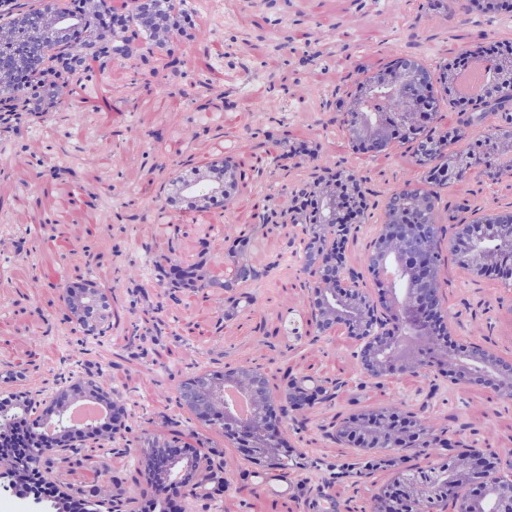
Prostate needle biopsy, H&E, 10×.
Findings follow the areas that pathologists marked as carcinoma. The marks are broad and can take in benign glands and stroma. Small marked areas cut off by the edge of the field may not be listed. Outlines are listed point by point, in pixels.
Diagnosis: adenocarcinoma
Gleason pattern 3: about 60% of the tissue
Pattern 3:
(511, 0) (457, 0) (507, 24) (445, 55) (423, 81) (402, 50) (369, 58) (345, 83) (344, 136) (320, 175) (313, 142) (269, 146) (248, 167) (208, 160) (185, 171) (175, 200) (190, 219) (267, 192) (226, 269) (209, 267) (203, 221) (181, 268) (152, 269) (148, 297) (124, 316) (94, 274) (58, 279) (52, 305) (78, 373) (34, 409) (0, 390) (0, 475) (142, 424) (117, 383) (128, 367) (161, 366) (196, 341) (179, 315) (190, 295) (223, 287) (211, 335) (224, 344) (257, 330) (270, 280) (305, 266) (330, 336) (356, 341) (351, 363) (319, 382) (245, 359) (187, 376) (181, 395) (196, 422) (148, 454) (140, 487) (170, 502) (212, 487) (211, 506) (234, 489) (235, 454) (267, 468) (229, 511) (309, 498) (308, 511) (348, 511) (365, 483) (375, 511) (511, 511)
(0, 0) (0, 72) (7, 74) (17, 102) (40, 118) (55, 110) (66, 82) (78, 70) (104, 59) (135, 58) (144, 43) (161, 42) (172, 34) (184, 41) (200, 36) (184, 11) (161, 0) (140, 0) (121, 12) (105, 0) (65, 5) (62, 0)